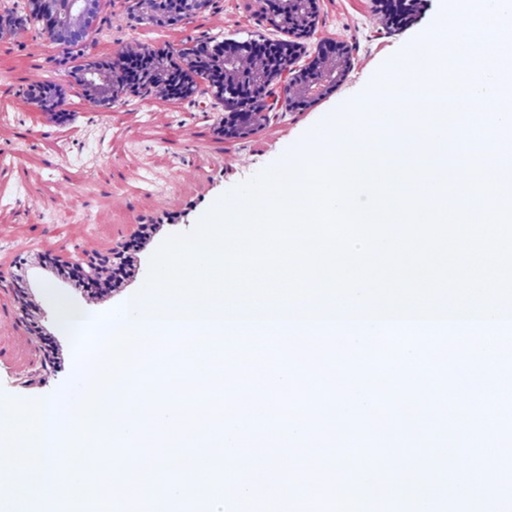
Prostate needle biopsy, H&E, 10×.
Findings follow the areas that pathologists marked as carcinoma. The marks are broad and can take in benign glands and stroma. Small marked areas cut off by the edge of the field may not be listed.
Prostatic adenocarcinoma, Gleason pattern 3 in about 55% of the tissue.